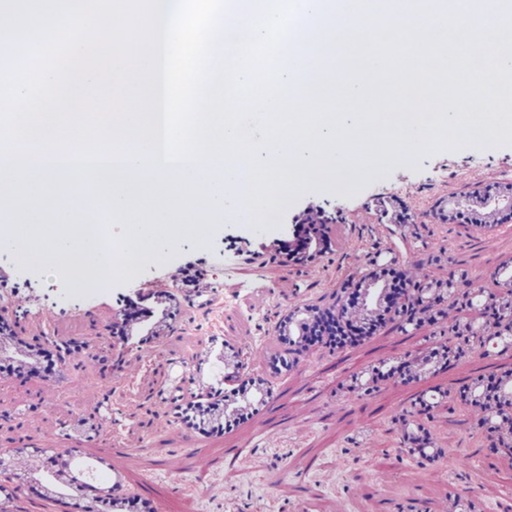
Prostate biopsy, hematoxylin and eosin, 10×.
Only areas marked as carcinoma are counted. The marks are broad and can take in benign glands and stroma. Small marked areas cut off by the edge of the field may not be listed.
Prostatic adenocarcinoma, Gleason pattern 4 in about 50% of the tissue.